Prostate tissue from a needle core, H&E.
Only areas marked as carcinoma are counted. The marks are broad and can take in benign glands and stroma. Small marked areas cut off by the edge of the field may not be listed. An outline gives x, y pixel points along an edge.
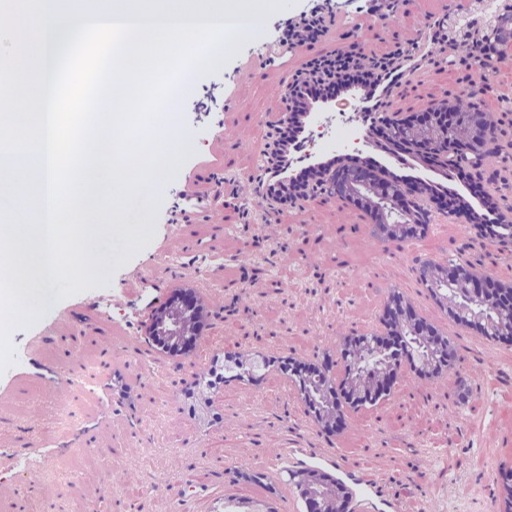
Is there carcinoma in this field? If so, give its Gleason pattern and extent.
Yes: prostatic adenocarcinoma, Gleason pattern 3.
Pattern 3 in about 20% of the tissue.
Pattern 3:
511,301 497,284 462,265 422,265 381,280 362,296 346,331 322,341 295,365 285,365 226,336 223,289 199,282 174,299 145,348 140,371 145,382 211,353 239,358 282,390 298,437 272,464 293,511 392,511 372,471 370,431 380,417 417,393 450,382 481,355 511,358
191,511 282,511 282,507 256,476 235,476 201,488
511,436 486,455 481,478 481,505 486,511 511,511